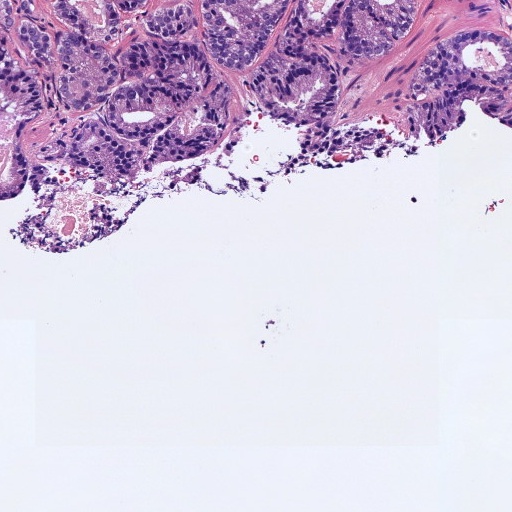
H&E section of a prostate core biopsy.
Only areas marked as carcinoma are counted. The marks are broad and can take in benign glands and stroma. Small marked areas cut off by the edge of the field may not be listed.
Adenocarcinoma of the prostate, Gleason pattern 3 in nearly all of the tissue.